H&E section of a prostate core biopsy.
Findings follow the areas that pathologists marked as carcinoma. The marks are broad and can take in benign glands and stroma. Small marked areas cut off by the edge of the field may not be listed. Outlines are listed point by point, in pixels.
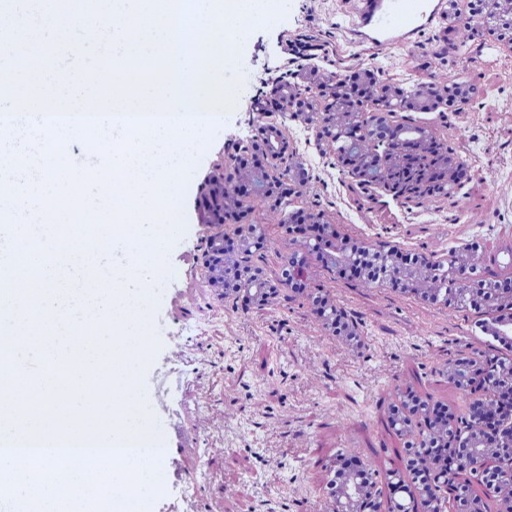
Adenocarcinoma, Gleason pattern 4 in nearly all of the tissue.
Pattern 4:
296,0 191,198 172,511 511,511 511,0 431,0 392,34 386,0